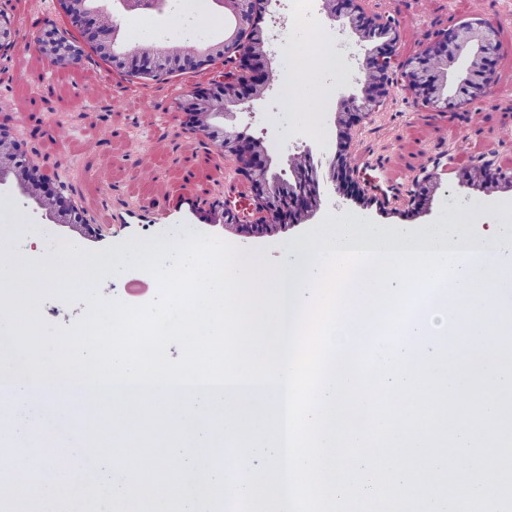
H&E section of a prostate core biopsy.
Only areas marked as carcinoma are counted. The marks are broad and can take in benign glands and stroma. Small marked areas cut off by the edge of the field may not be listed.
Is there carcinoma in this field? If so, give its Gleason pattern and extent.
Benign prostatic tissue; no carcinoma.